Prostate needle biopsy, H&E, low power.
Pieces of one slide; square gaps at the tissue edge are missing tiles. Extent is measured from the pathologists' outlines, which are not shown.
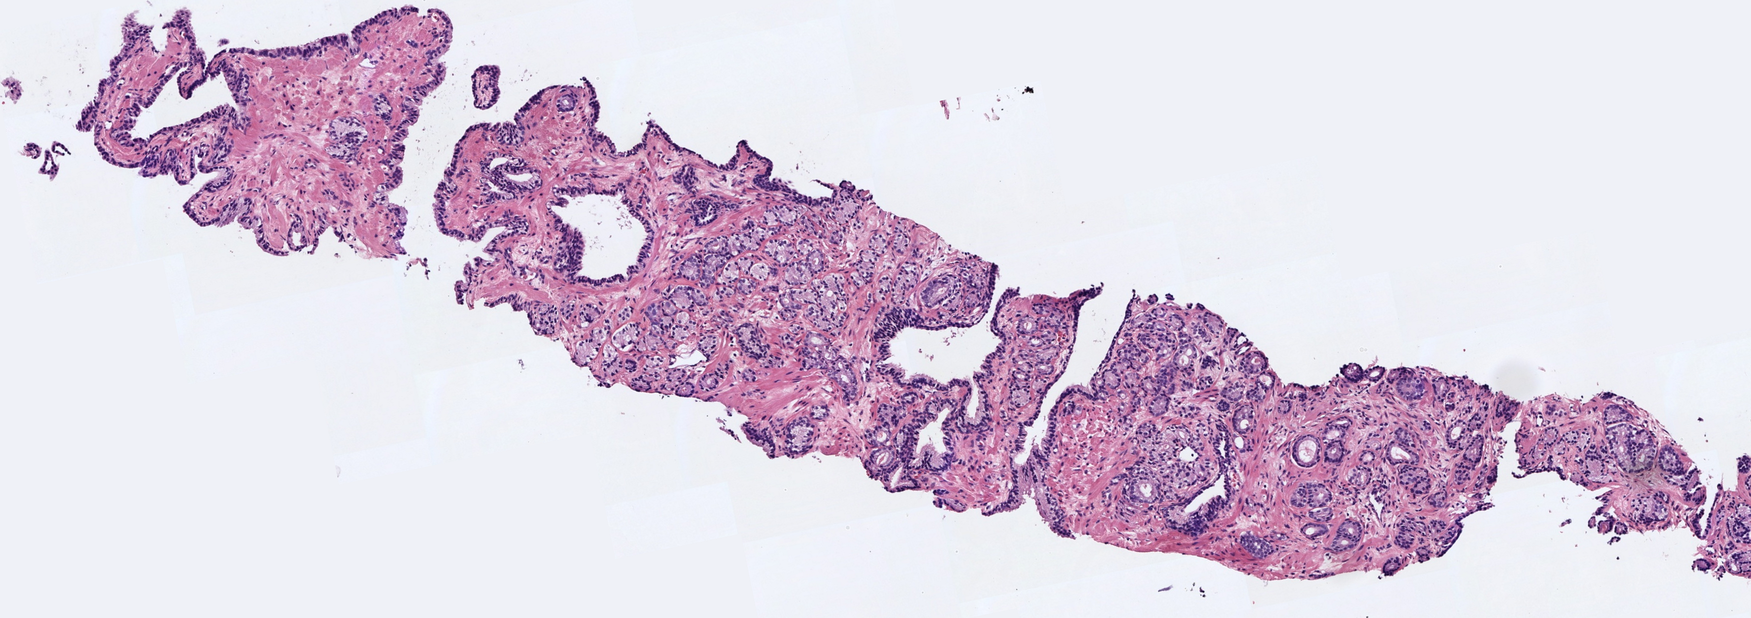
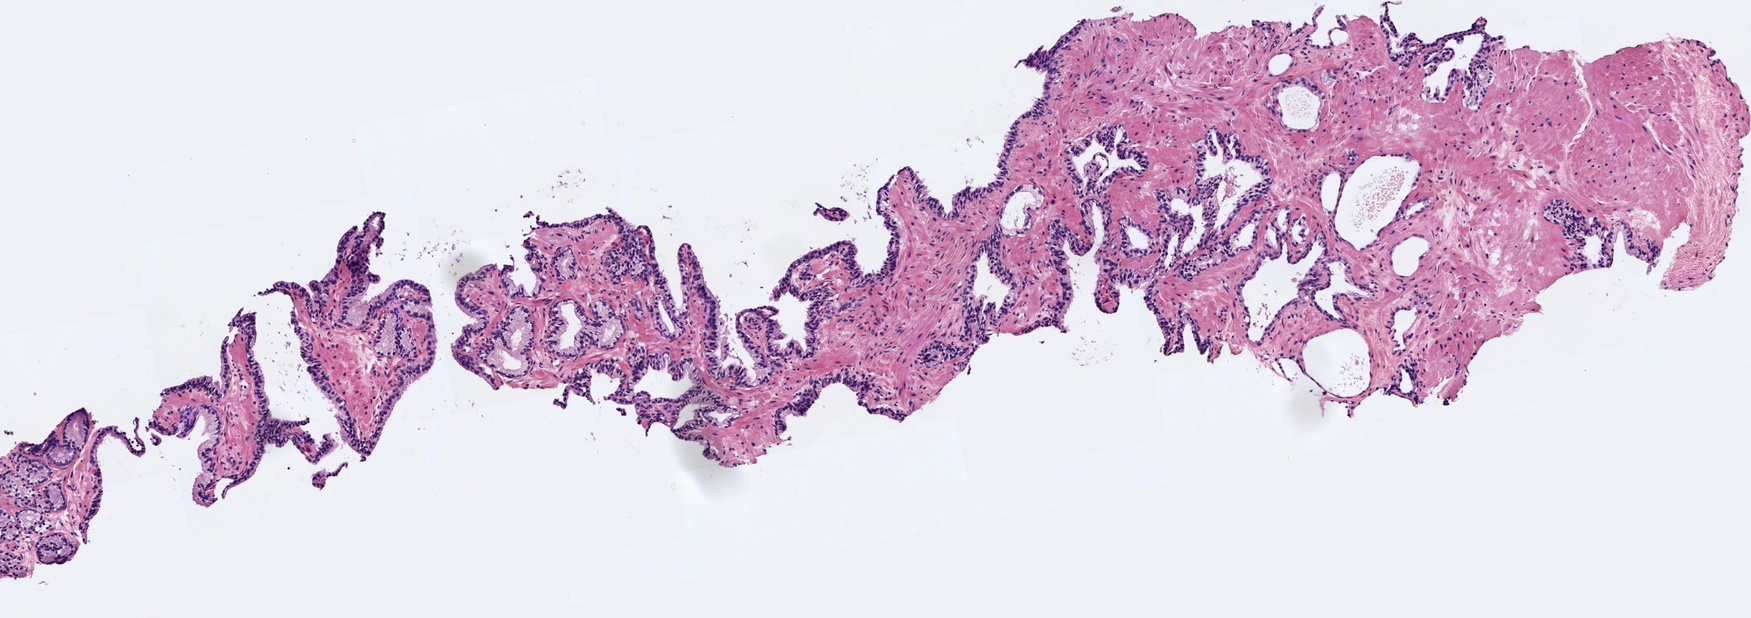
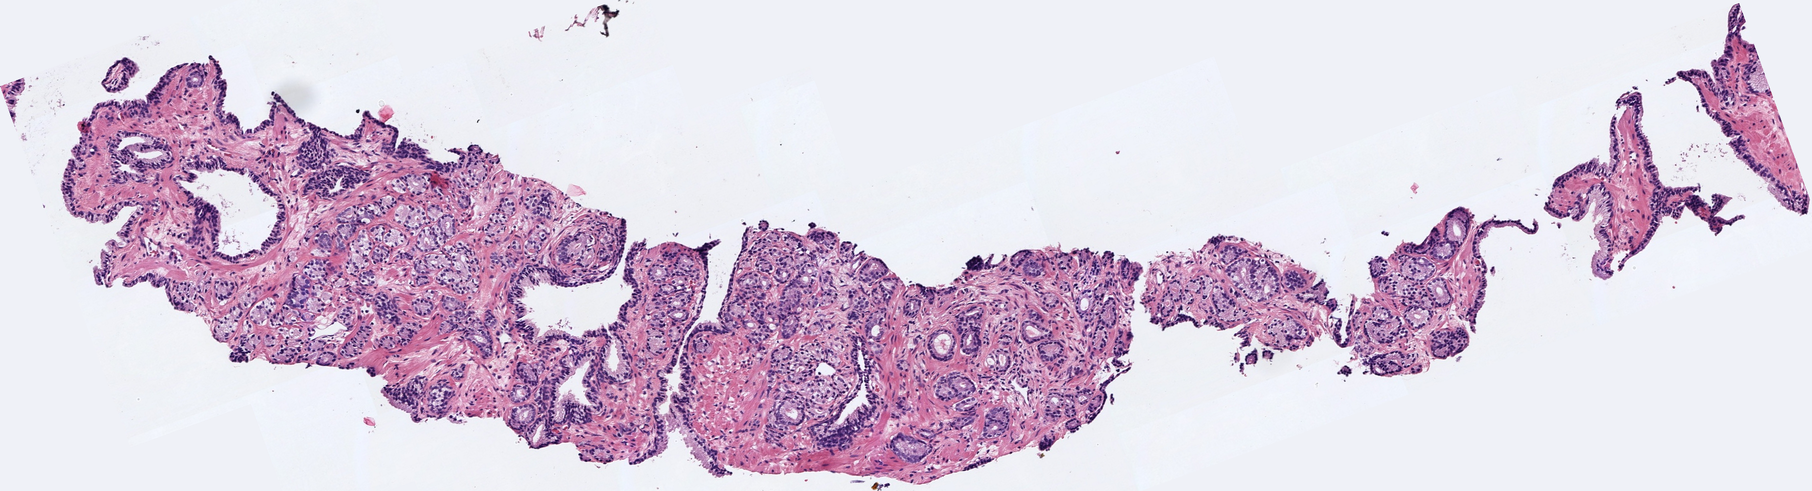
Adenocarcinoma of the prostate, Gleason score 4+3=7, grade group 3.
Carcinoma involves about 10% of the tissue.
Pattern 4 makes up about 80% of the tumor.